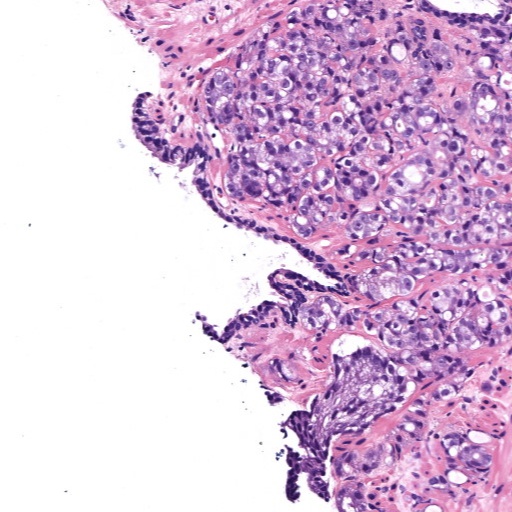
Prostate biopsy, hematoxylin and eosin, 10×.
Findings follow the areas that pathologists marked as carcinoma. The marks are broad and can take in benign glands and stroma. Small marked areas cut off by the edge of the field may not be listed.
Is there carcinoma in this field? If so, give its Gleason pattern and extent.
Yes: adenocarcinoma of the prostate, Gleason pattern 4.
Pattern 4 in about 60% of the tissue.